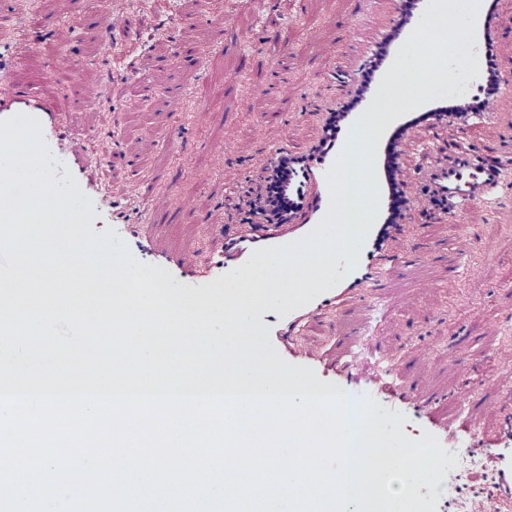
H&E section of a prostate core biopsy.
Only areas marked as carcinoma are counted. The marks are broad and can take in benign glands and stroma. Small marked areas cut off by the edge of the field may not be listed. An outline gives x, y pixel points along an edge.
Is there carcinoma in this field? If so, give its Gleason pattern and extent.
Benign prostatic tissue; no carcinoma.